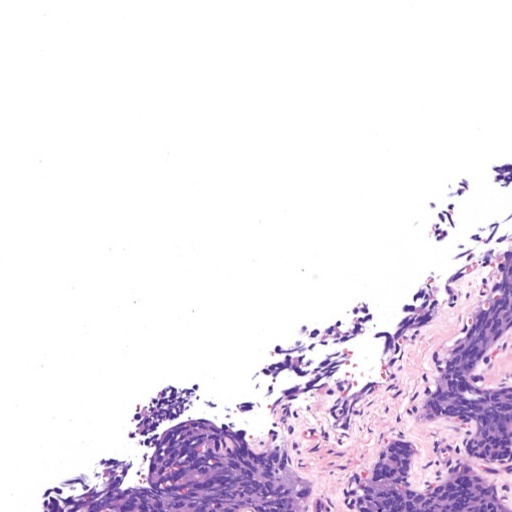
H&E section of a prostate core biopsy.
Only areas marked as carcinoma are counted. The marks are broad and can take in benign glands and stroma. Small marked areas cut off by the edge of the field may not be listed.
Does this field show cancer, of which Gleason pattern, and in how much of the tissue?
Yes: prostatic adenocarcinoma, Gleason pattern 5.
Pattern 5 in about 40% of the tissue.